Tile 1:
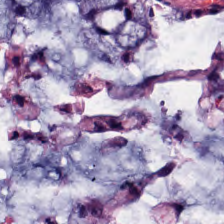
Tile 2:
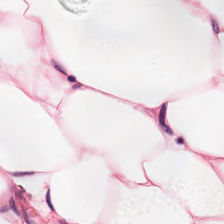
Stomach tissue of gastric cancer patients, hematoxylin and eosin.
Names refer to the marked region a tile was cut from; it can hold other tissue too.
Tile 1: mucus.
Tile 2: adipose tissue.